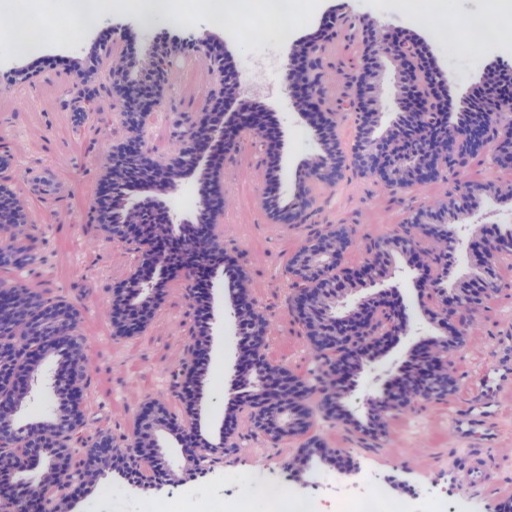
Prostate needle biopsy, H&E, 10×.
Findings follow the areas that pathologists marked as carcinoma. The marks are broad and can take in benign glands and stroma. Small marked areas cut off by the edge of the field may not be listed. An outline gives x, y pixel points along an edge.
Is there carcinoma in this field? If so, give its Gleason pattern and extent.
No carcinoma. Benign prostate.